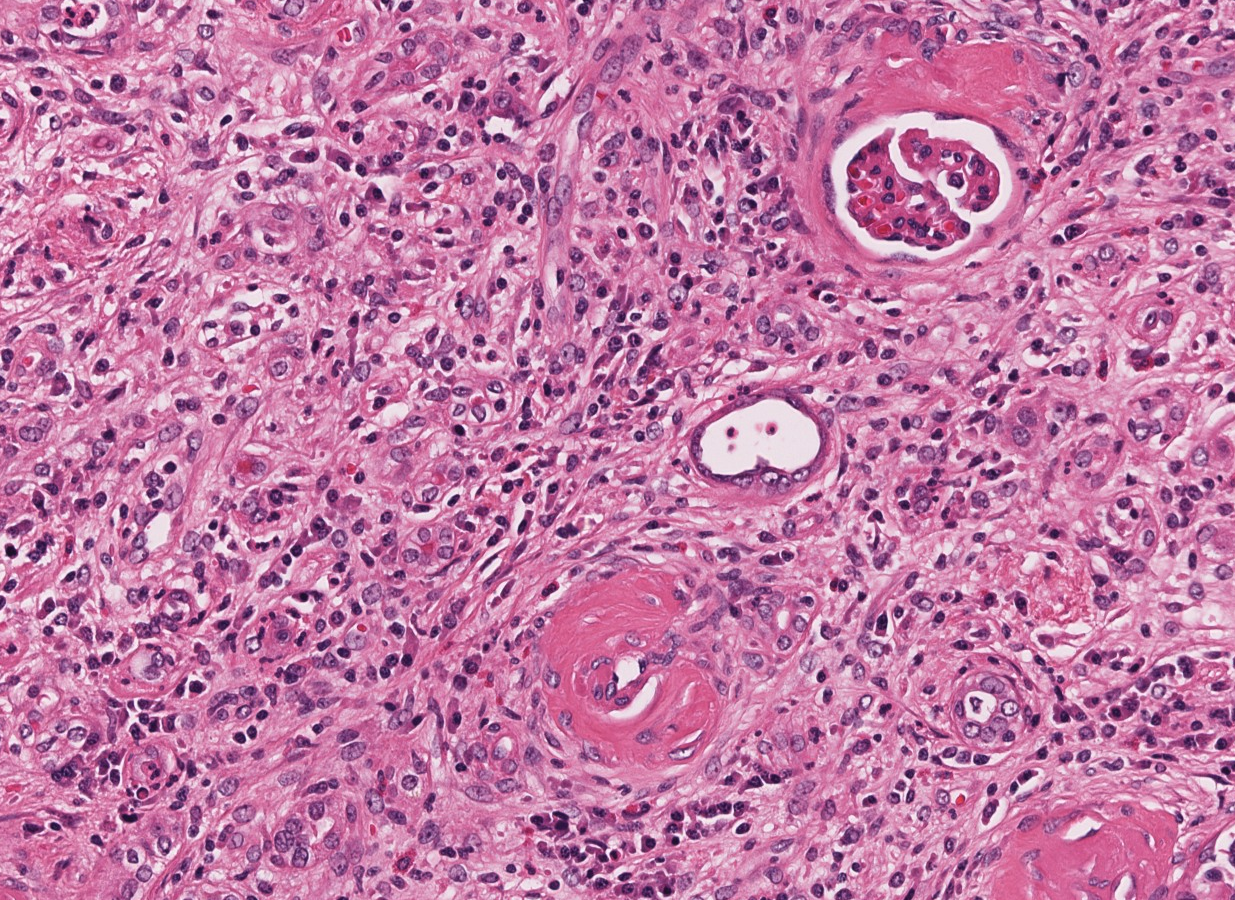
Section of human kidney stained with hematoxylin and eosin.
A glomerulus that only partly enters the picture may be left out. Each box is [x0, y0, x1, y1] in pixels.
Sclerosed glomerulus: [528, 562, 729, 776]
Normal glomerulus: [801, 86, 1049, 291]
2 glomeruli: 1 normal and 1 sclerosed.